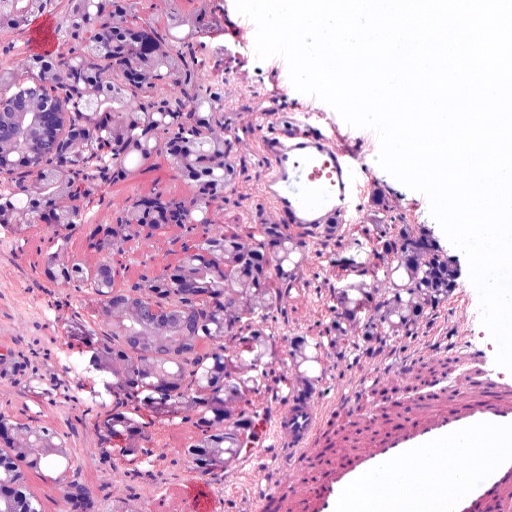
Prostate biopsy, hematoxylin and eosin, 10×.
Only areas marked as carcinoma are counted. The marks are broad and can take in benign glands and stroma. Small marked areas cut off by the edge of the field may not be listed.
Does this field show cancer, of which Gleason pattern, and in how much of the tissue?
Yes: adenocarcinoma of the prostate, Gleason pattern 5.
Pattern 5 in under 5% of the tissue.